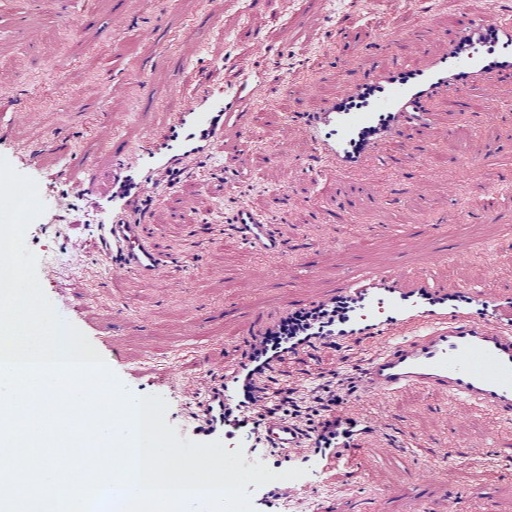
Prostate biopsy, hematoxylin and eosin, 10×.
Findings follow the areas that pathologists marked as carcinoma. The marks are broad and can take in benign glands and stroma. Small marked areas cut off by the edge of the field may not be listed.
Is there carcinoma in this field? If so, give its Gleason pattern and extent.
No carcinoma. Benign prostate.